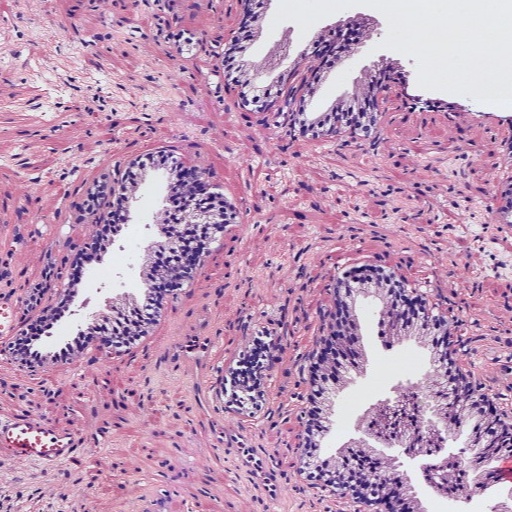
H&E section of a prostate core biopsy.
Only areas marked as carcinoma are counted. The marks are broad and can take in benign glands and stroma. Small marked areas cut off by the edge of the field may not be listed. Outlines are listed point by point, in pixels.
Benign prostatic tissue; no carcinoma.